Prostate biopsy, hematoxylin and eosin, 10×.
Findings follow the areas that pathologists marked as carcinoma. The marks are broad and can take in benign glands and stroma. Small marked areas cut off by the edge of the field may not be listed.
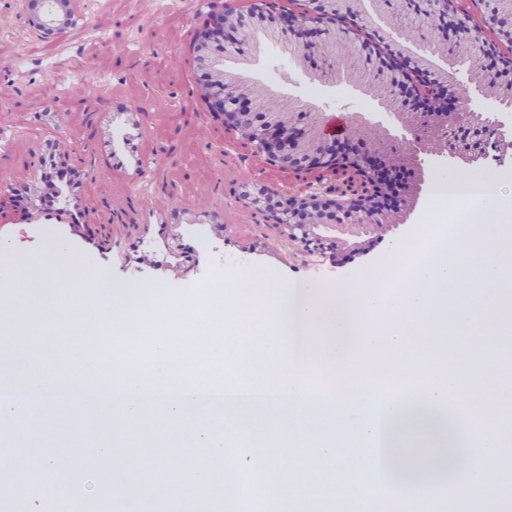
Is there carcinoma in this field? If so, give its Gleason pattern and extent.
Yes: adenocarcinoma of the prostate, Gleason pattern 3.
Pattern 3 in about 15% of the tissue.